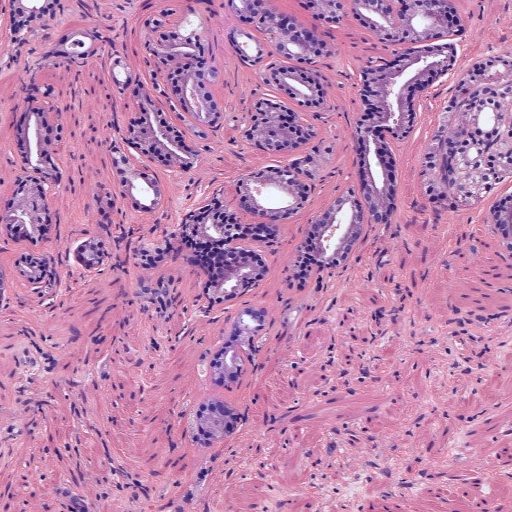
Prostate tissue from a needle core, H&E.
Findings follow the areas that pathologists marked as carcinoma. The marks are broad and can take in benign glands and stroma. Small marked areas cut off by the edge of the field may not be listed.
Diagnosis: adenocarcinoma of the prostate
Gleason pattern 3: about 60% of the tissue
Gleason pattern 4: about 5% of the tissue